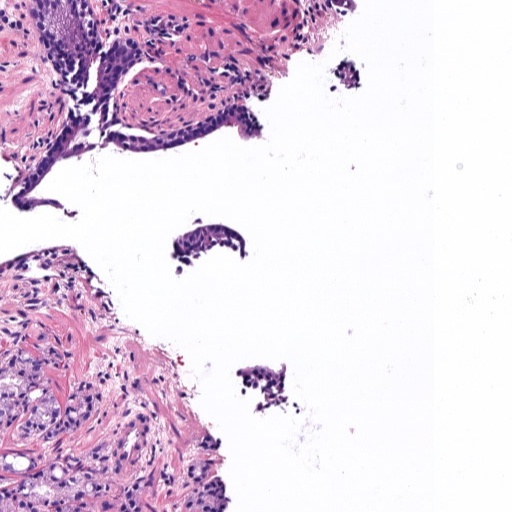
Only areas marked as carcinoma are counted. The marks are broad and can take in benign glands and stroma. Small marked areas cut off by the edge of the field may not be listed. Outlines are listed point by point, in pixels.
Prostate tissue from a needle core, H&E.
Prostatic adenocarcinoma, Gleason pattern 4 in about 15% of the tissue.
Pattern 4:
0,340 0,511 165,511 148,500 150,480 123,474 119,445 61,447 94,402 89,391 57,392 50,375 65,368 62,350 14,351